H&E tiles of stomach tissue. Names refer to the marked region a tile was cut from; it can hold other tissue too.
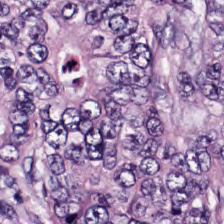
Region of tumor epithelium.
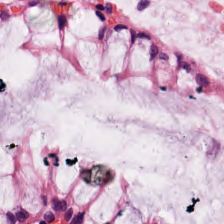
Region of mucin.